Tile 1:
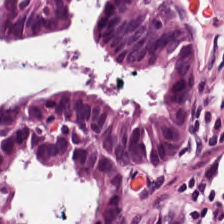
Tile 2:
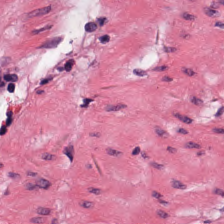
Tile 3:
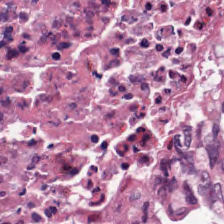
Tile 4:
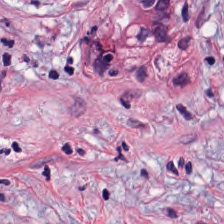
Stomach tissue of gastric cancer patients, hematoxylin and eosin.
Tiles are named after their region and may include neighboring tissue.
Tile 1: tumor epithelium.
Tile 2: muscle.
Tile 3: debris.
Tile 4: stroma.